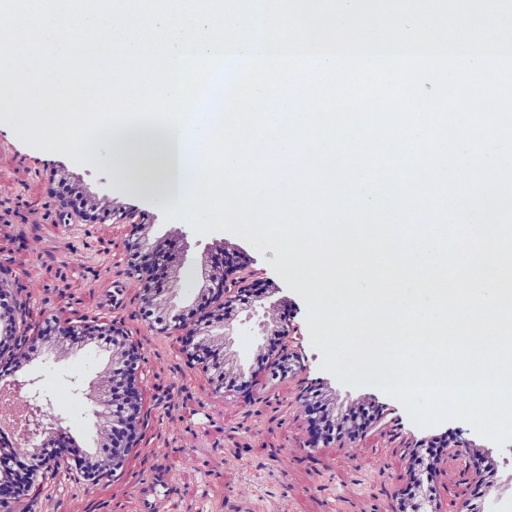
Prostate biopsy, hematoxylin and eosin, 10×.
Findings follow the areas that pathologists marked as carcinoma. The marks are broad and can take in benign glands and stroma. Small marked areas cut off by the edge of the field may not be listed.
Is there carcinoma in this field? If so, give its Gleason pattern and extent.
Benign prostatic tissue; no carcinoma.